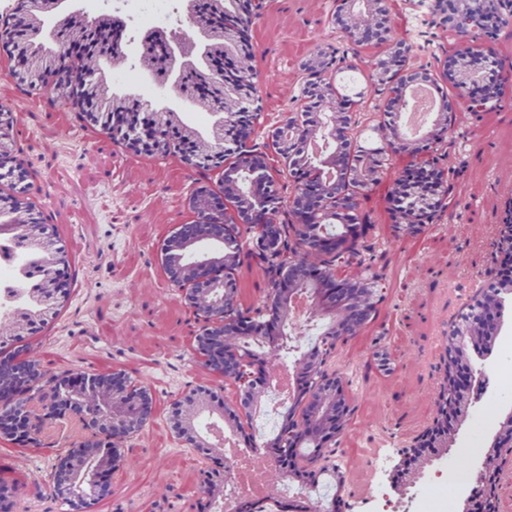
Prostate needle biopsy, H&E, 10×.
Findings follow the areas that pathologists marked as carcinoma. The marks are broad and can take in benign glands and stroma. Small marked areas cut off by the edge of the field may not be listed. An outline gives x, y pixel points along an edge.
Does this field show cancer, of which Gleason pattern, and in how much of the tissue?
Yes: adenocarcinoma of the prostate, Gleason pattern 3.
Pattern 3 in about 45% of the tissue.
Pattern 3:
499,50 408,39 381,0 331,3 346,45 310,43 293,65 293,114 271,141 183,200 188,218 154,241 163,281 181,293 188,321 204,325 189,351 234,384 241,406 204,380 183,381 159,403 154,381 135,369 69,368 47,379 26,338 0,357 0,446 53,452 62,415 73,413 83,436 45,482 63,509 101,511 125,468 122,443 162,416 199,466 187,511 344,511 340,469 326,453 347,381 368,368 396,379 389,327 350,371 323,368 338,344 383,322 389,257 367,203 383,206 398,247 433,233 474,165 468,157 437,168 424,152 453,131 458,108 485,119 502,107 509,79